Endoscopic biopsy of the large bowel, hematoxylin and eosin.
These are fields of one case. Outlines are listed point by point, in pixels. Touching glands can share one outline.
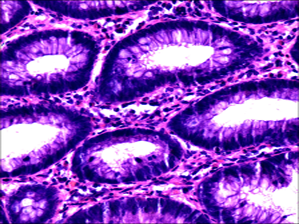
Glands in the picture above:
26,0 0,0 0,33 6,31 25,18 30,9
99,48 91,36 79,31 20,36 0,51 0,95 76,90 87,82
89,118 55,104 0,110 0,176 31,174 54,163 87,135
57,189 39,184 21,185 6,205 11,223 44,223 53,215 60,201
33,0 35,3 43,7 49,8 54,11 61,12 66,16 75,18 90,18 91,19 103,16 108,16 112,14 122,14 134,10 144,9 150,3 156,1 156,0
66,222 208,223 208,218 198,210 192,210 183,203 162,197 145,199 122,197 108,205 97,203 89,208 80,209
183,150 175,139 156,130 120,129 93,137 78,147 71,170 80,178 97,182 131,183 166,172
257,45 248,36 204,21 180,18 148,25 109,51 95,79 95,94 103,101 130,101 167,83 210,82 248,65
298,81 227,86 179,112 168,126 188,146 208,150 298,141
298,153 221,168 202,181 199,200 221,223 298,223
212,0 217,12 237,21 262,23 298,16 298,0
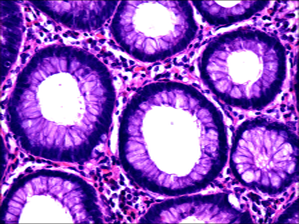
Glands in the picture above:
16,0 0,0 0,83 16,60 22,16
0,206 0,223 101,223 94,189 61,171 35,170 20,176
48,46 18,75 7,115 9,128 26,151 81,164 105,141 113,86 106,67 89,52 64,44
30,0 54,20 83,30 99,27 112,14 117,1
112,20 115,40 142,61 165,59 184,49 196,30 187,0 121,0
148,84 119,116 124,169 143,188 159,193 204,188 226,162 222,115 191,85
248,212 240,212 230,206 227,194 178,197 153,204 139,223 252,223
192,0 200,13 213,25 241,21 252,15 267,1
207,40 200,74 227,104 261,109 280,91 285,53 273,37 237,29
243,122 231,147 230,167 243,185 269,194 282,190 298,175 298,135 278,122
This is low-grade intraepithelial neoplasia.